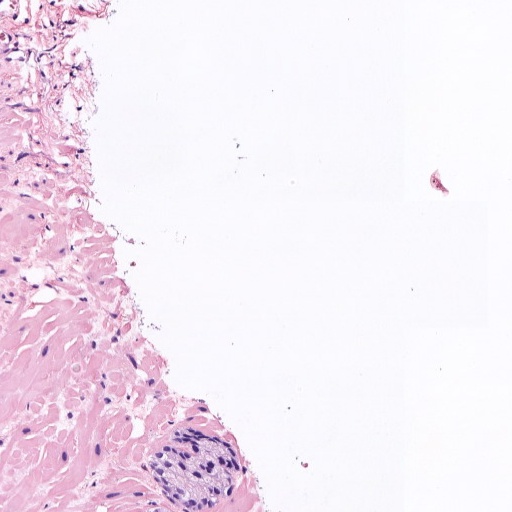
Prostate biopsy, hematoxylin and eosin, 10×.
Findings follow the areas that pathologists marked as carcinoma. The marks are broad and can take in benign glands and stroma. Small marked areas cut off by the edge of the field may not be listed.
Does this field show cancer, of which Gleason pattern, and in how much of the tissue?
Yes: prostatic adenocarcinoma, Gleason pattern 4.
Pattern 4 in about 10% of the tissue.
Cribriform pattern: absent.